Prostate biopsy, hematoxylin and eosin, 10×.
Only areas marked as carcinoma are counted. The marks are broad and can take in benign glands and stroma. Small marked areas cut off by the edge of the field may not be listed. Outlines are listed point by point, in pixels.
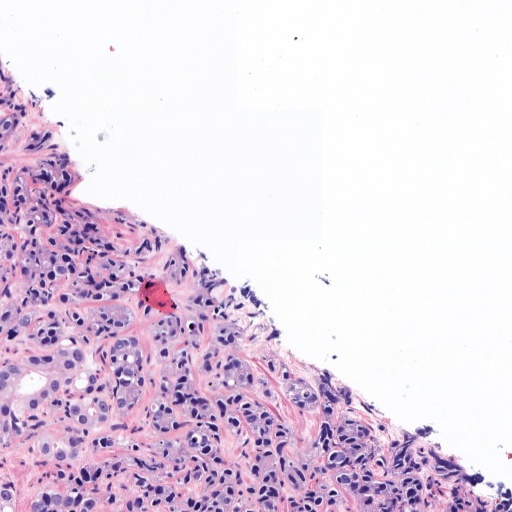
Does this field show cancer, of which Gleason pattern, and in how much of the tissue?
Yes: adenocarcinoma of the prostate, Gleason pattern 5.
Pattern 5 in about 35% of the tissue.
Pattern 5:
0,77 0,200 3,193 3,182 6,180 8,171 14,161 20,141 20,128 17,124 13,98 6,83
476,511 451,486 403,465 388,435 311,377 317,396 280,366 268,398 240,398 177,444 101,436 14,511